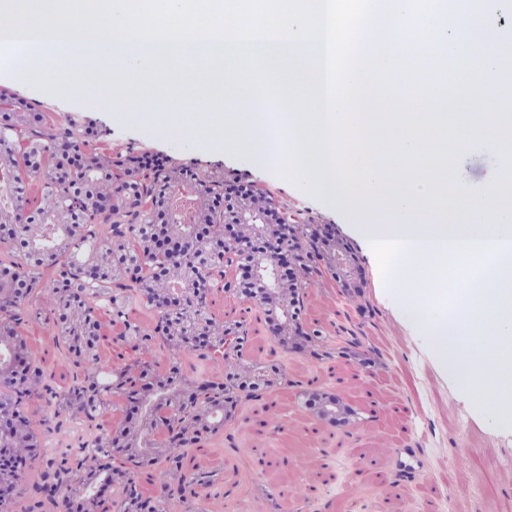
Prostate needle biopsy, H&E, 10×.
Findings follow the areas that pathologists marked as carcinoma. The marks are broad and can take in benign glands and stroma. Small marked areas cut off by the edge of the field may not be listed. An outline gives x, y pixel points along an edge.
Adenocarcinoma, Gleason pattern 4 in about 75% of the tissue.
Cribriform pattern: absent.
Pattern 4:
0,96 0,511 206,511 231,466 197,474 190,454 244,458 237,414 264,398 326,431 374,423 316,389 389,366 372,278 326,219